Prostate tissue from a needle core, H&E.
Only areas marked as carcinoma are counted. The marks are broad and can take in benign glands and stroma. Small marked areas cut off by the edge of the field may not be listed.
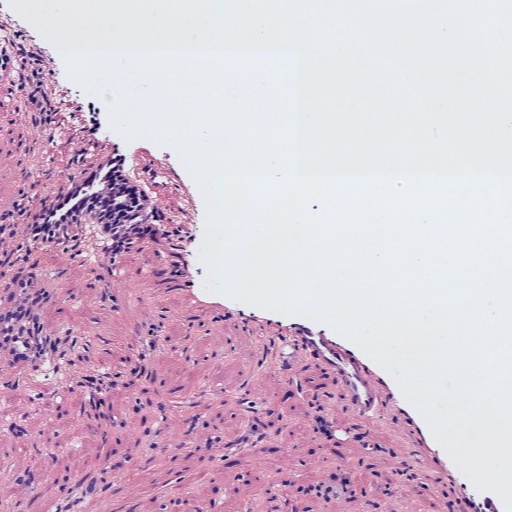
No carcinoma. Benign prostate.